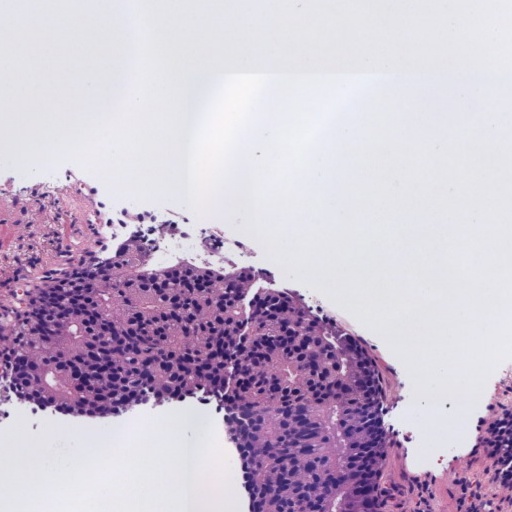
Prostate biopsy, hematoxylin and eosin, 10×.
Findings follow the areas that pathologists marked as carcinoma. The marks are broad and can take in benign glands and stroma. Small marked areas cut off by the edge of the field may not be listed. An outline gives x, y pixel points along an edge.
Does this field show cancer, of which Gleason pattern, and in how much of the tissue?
Yes: adenocarcinoma of the prostate, Gleason pattern 4.
Pattern 4 in about 65% of the tissue.
There is a cribriform component.
Pattern 4:
29,306 12,366 14,389 27,401 92,420 146,403 219,401 229,411 253,511 387,511 377,368 315,301 253,293 247,308 245,294 256,285 250,272 137,270 146,251 141,239 131,239